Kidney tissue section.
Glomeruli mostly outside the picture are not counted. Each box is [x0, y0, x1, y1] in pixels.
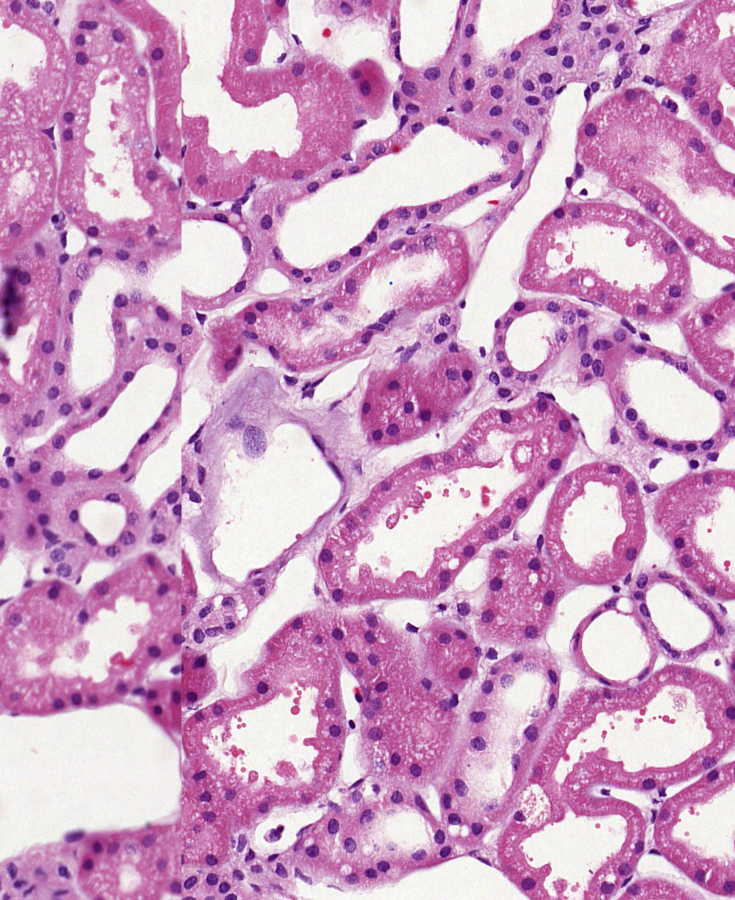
This field holds no glomerulus.